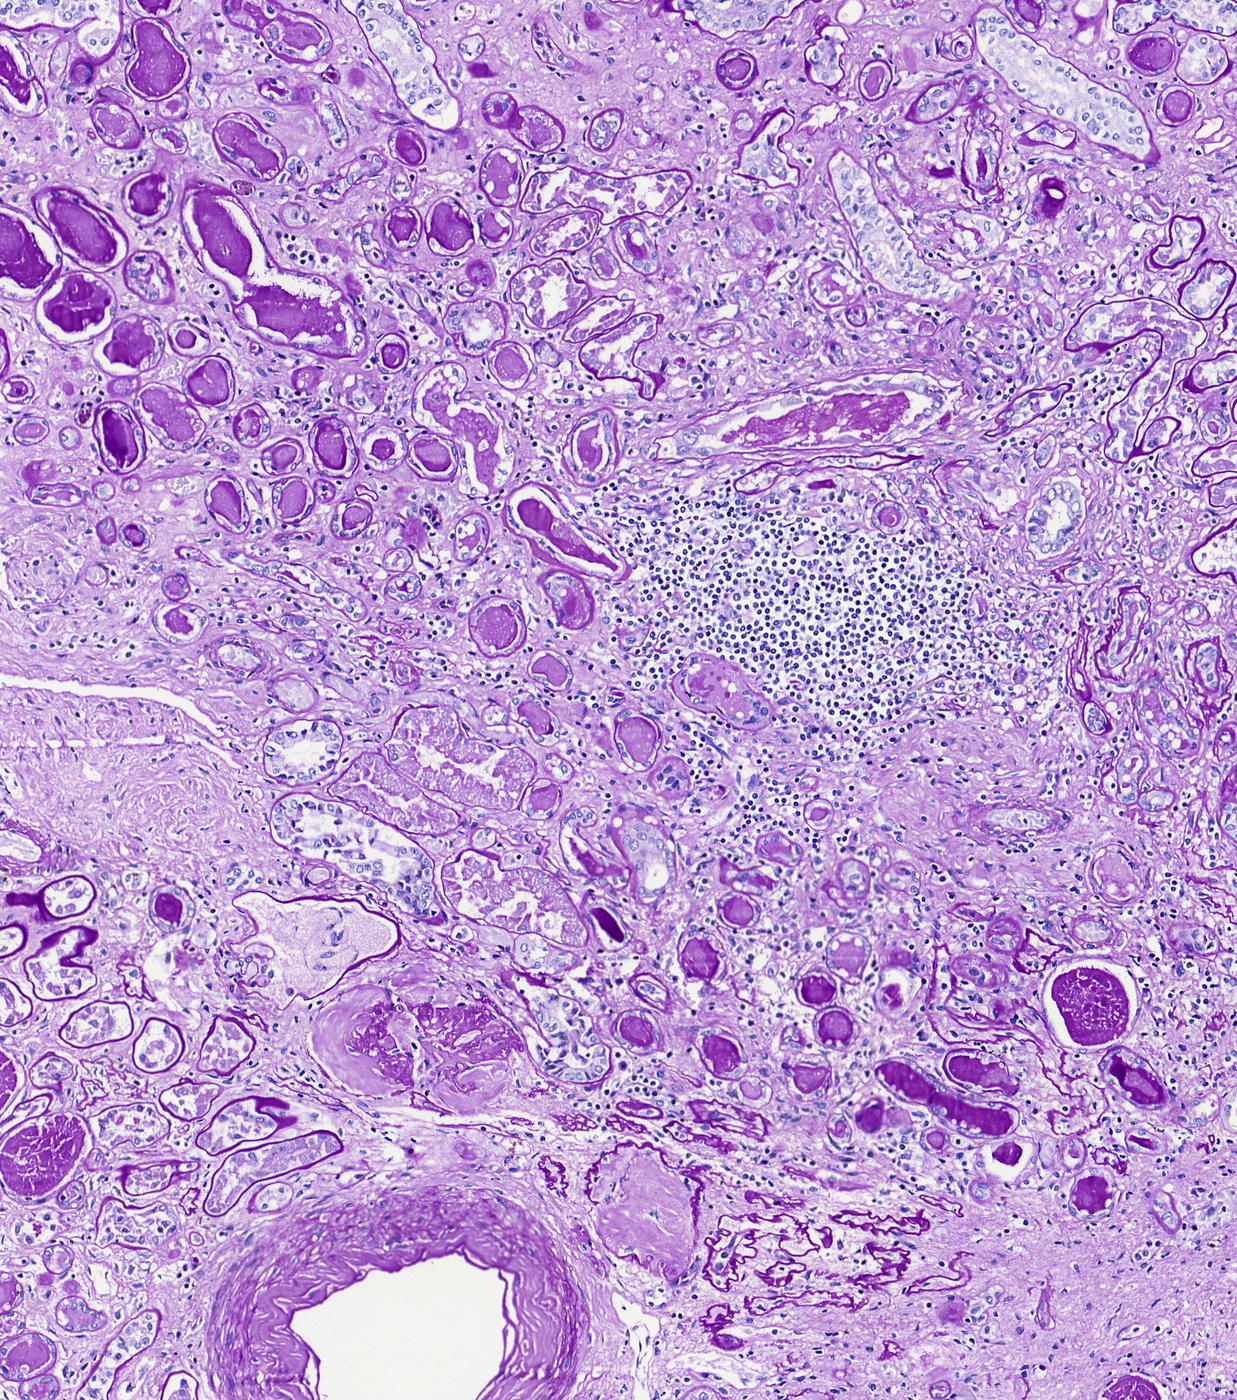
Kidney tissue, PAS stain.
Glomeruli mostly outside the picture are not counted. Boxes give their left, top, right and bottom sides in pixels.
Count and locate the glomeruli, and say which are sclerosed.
One sclerosed glomerulus.
Sclerosed:
- left=304, top=963, right=537, bottom=1124